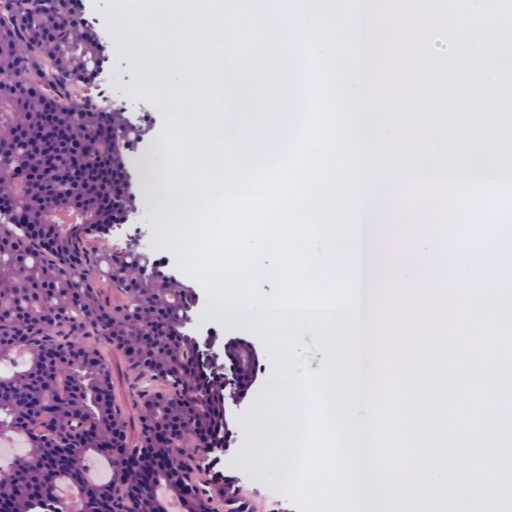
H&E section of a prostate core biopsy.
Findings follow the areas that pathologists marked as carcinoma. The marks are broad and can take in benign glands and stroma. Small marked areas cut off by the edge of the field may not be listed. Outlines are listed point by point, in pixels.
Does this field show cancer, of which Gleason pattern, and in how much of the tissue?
Yes: adenocarcinoma, Gleason pattern 4.
Pattern 4 in nearly all of the tissue.
No cribriform glands.
Pattern 4:
0,0 0,511 268,511 224,471 227,391 183,295 104,244 132,181 81,17